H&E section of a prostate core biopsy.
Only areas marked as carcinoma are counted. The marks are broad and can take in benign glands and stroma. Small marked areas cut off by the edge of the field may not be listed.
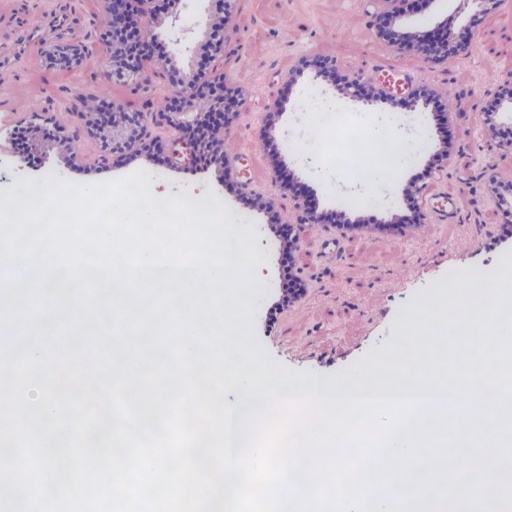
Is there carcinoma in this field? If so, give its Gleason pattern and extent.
No carcinoma. Benign prostate.